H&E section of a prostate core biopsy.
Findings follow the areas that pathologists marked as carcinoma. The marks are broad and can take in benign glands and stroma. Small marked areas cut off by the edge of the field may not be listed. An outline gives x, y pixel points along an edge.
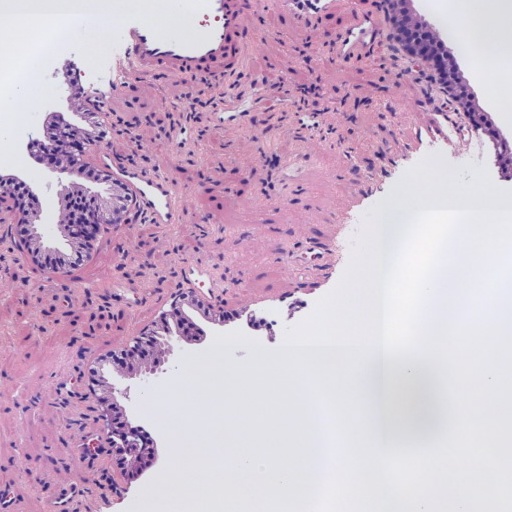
Benign prostatic tissue; no carcinoma.